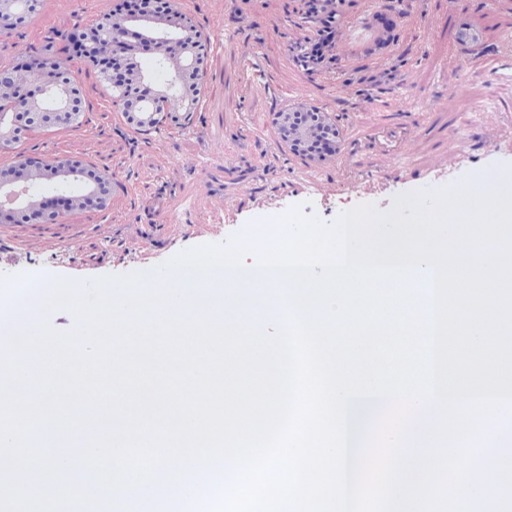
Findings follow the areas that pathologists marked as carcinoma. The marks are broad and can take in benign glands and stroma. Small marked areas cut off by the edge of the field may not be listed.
Prostate needle biopsy, H&E, 10×.
Prostatic adenocarcinoma, Gleason pattern 4 in about 55% of the tissue.
Cribriform glands are present.